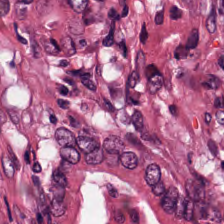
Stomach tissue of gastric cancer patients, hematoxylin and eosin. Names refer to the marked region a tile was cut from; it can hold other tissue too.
Region of tumor epithelium.
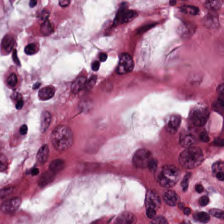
Region of tumor epithelium.
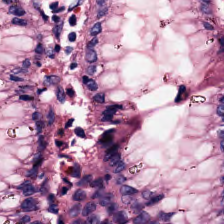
Region of normal mucosa.
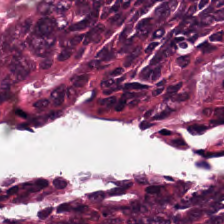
Region of tumor epithelium.